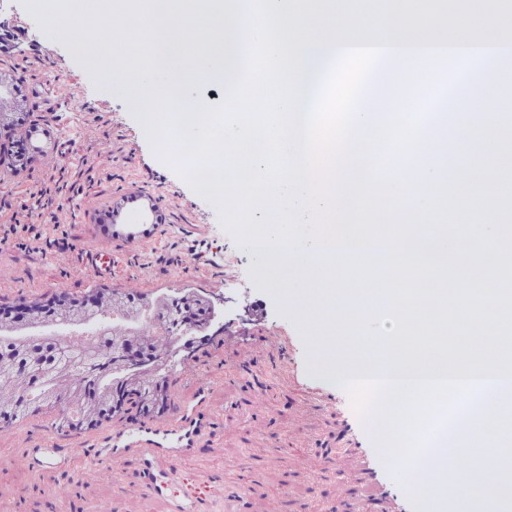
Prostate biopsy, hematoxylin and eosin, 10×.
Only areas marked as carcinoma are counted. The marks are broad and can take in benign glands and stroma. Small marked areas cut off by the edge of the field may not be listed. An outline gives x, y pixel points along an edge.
Diagnosis: adenocarcinoma
Gleason pattern 3: about 25% of the tissue
Gleason pattern 4: under 5% of the tissue
Pattern 3:
(219, 297) (104, 287) (0, 301) (0, 429) (57, 405) (58, 443) (103, 429) (127, 405) (143, 420) (162, 417) (178, 391) (181, 351) (213, 333)
(166, 216) (143, 191) (133, 191) (113, 203) (92, 209) (87, 223) (95, 236) (120, 246) (129, 246) (151, 239) (162, 228)
Pattern 4:
(5, 71) (0, 72) (0, 145) (3, 146) (7, 168) (14, 174) (24, 170) (29, 161) (29, 151) (23, 146) (17, 132) (30, 127) (32, 123) (32, 99) (24, 80)